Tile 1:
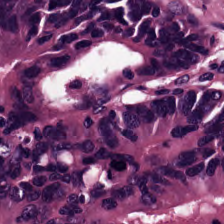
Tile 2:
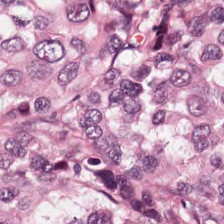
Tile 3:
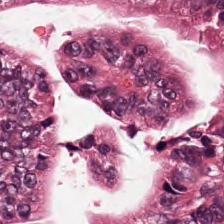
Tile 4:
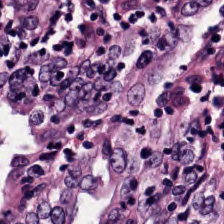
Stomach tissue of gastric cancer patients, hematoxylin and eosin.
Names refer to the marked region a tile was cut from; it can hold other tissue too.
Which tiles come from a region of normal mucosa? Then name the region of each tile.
None of them.
Tile 1: tumor epithelium.
Tile 2: tumor epithelium.
Tile 3: tumor epithelium.
Tile 4: tumor epithelium.